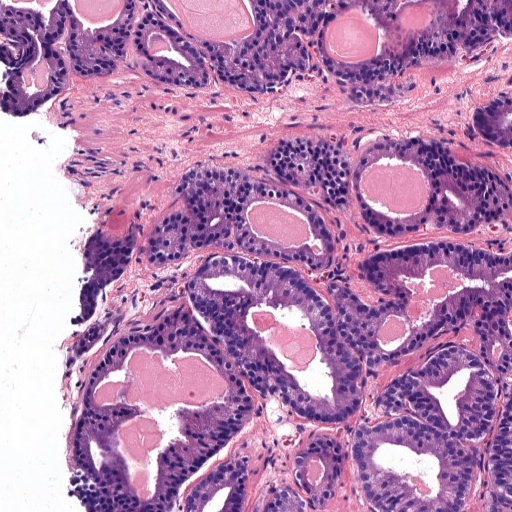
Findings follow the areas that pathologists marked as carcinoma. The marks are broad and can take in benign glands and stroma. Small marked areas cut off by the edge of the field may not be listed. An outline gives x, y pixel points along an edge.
Prostate tissue from a needle core, H&E.
Prostatic adenocarcinoma, Gleason pattern 4 in about 15% and pattern 3 in about 10% of the tissue.
No cribriform glands.
Pattern 4:
0,107 21,118 66,89 55,51 65,34 71,75 111,73 134,28 134,0 190,40 226,85 264,96 292,78 314,77 302,38 316,40 326,76 347,90 397,78 417,58 447,60 455,49 465,58 496,39 511,45 511,0 0,0 0,38 13,44 0,47 0,63 11,69
504,386 496,402 494,414 494,446 492,452 492,457 489,465 489,474 496,490 505,499 511,508 511,382
Pattern 3:
211,253 185,281 189,309 256,396 275,395 283,413 246,454 227,457 200,477 184,511 241,511 249,484 291,475 306,503 323,511 344,471 337,433 363,403 357,382 364,365 345,347 321,297 295,271 229,251